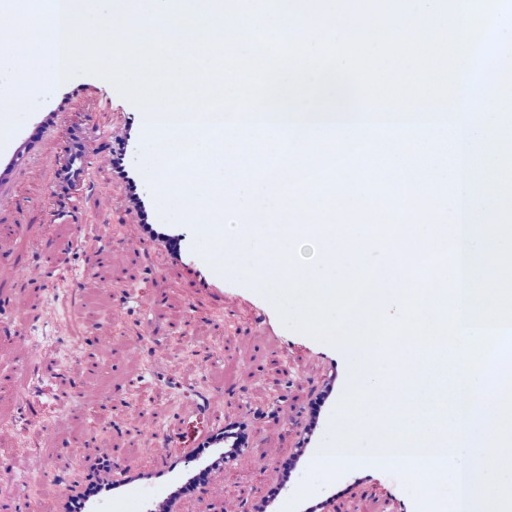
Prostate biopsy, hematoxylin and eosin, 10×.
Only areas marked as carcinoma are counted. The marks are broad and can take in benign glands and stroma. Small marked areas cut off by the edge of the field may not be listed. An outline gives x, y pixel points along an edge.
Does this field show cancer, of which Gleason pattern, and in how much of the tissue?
No carcinoma. Benign prostate.